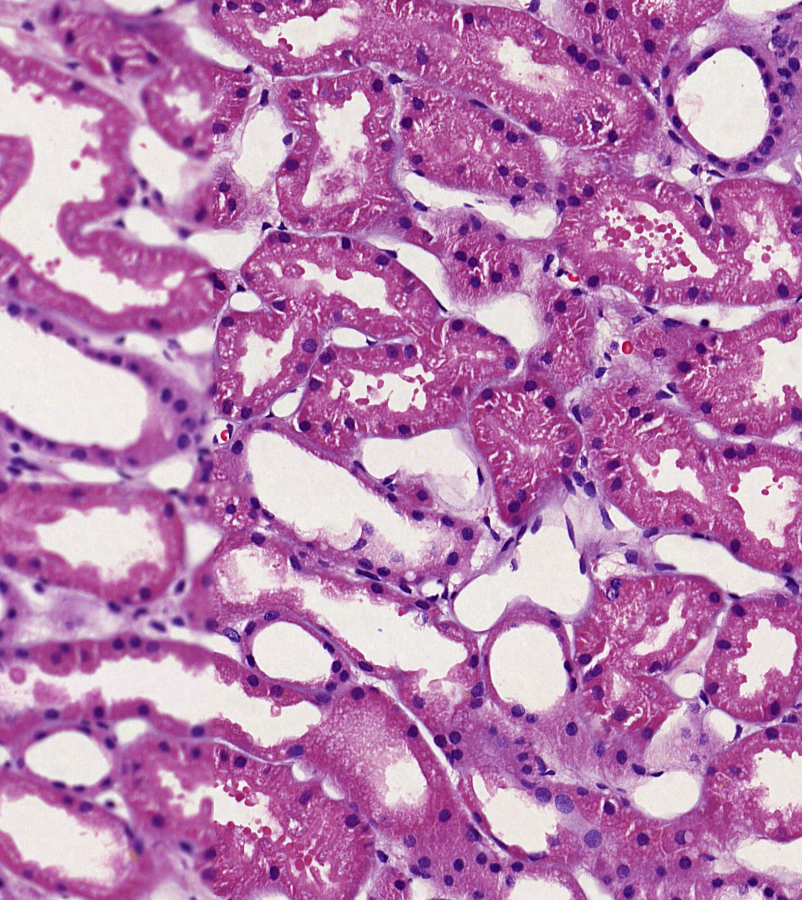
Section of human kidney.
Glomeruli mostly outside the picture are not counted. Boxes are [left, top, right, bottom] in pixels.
No glomeruli in this field.